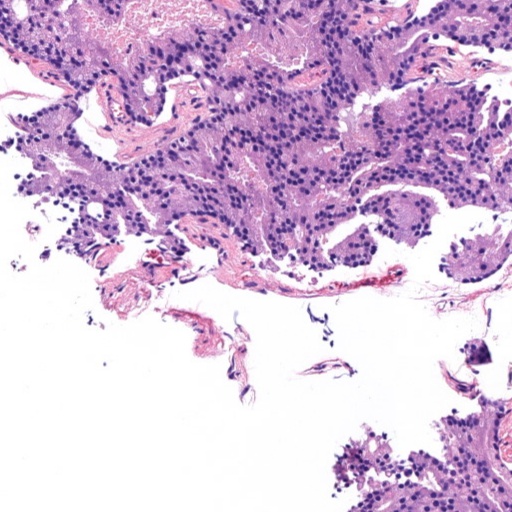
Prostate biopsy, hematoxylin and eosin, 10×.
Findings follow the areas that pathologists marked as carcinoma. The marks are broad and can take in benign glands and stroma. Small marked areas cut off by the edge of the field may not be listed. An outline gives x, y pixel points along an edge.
Adenocarcinoma of the prostate, Gleason pattern 4 in about 65% of the tissue.
Cribriform pattern: absent.
Pattern 4:
0,0 0,39 71,94 73,153 140,239 215,219 255,257 315,267 383,182 511,209 511,87 403,85 370,134 338,128 422,48 511,43 511,0 398,20 377,0
496,407 485,403 455,407 444,460 426,448 411,448 405,459 408,480 377,491 360,511 511,511 511,476 498,463 501,432